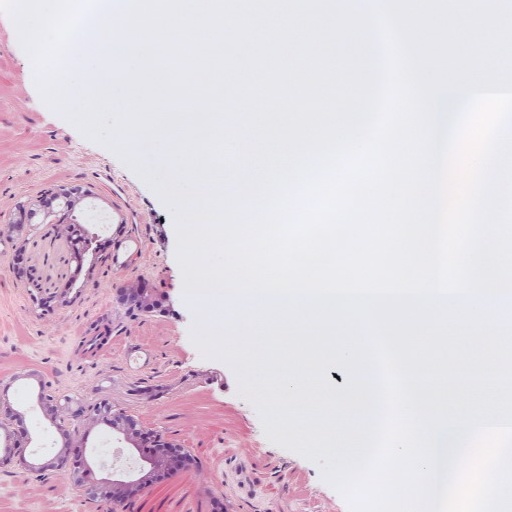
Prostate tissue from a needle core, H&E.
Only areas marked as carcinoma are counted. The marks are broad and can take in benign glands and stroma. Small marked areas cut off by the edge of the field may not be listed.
Adenocarcinoma, Gleason pattern 3 in about 40% of the tissue.